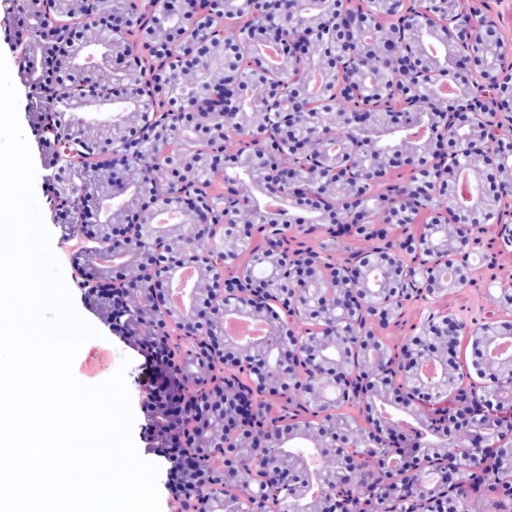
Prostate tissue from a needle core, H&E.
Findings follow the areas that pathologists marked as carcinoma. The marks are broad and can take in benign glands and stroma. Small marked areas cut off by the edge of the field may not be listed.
Prostatic adenocarcinoma, Gleason pattern 4 in nearly all of the tissue.